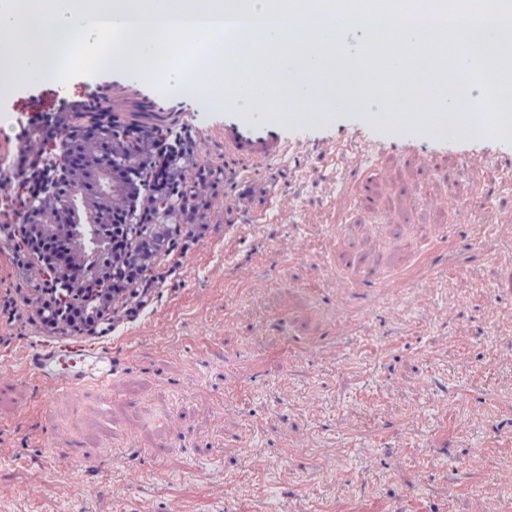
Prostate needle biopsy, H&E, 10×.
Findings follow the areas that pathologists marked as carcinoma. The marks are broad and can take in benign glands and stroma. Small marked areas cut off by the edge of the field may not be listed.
Adenocarcinoma, Gleason pattern 4 in about 25% of the tissue.